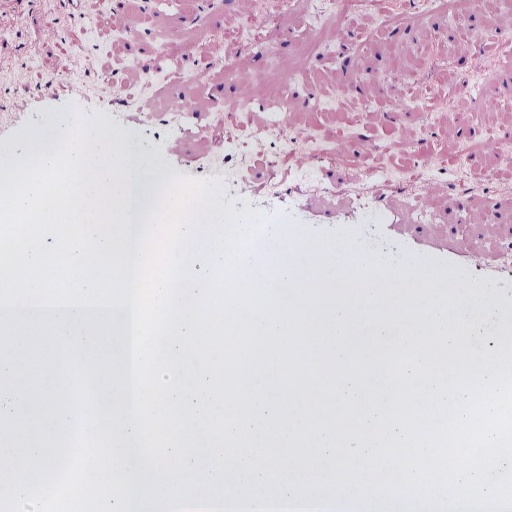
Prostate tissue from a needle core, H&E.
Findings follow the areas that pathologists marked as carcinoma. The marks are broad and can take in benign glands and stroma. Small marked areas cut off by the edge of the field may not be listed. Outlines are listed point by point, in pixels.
Benign prostatic tissue; no carcinoma.